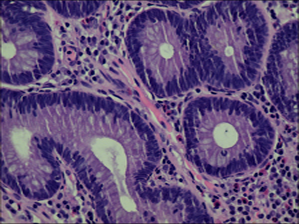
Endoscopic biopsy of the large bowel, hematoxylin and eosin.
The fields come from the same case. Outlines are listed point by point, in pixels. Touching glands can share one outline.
Epithelium in the picture above:
0,0 0,80 21,84 48,73 53,53 49,27 40,19 44,5 40,0
0,89 0,180 44,199 59,188 54,148 93,193 103,223 212,223 189,191 148,186 160,150 129,108 90,93
48,0 50,5 59,13 70,18 79,18 90,13 93,14 96,9 104,1 104,0
251,0 218,0 195,22 158,9 139,14 125,42 148,90 173,95 199,80 219,88 249,84 267,34
148,0 159,4 170,4 182,8 191,7 194,4 201,1 201,0
189,103 183,117 186,155 200,171 228,175 263,159 274,131 253,106 216,97 198,97
298,19 280,26 263,78 267,94 291,121 298,121
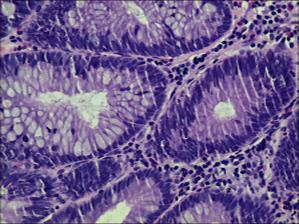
Epithelium in the picture above:
0,37 3,36 8,27 16,26 31,9 39,4 40,0 0,0
0,156 52,165 109,152 161,105 167,77 121,57 6,54 0,58
0,163 0,223 37,223 47,215 50,198 57,195 52,186 54,180 39,174 15,173
24,31 36,46 174,56 213,42 230,15 224,0 50,0
171,180 162,180 156,169 131,172 88,203 64,207 46,223 152,223 175,196 169,190
119,164 109,159 96,163 87,162 76,168 62,181 67,189 66,194 77,198 87,191 97,189 120,173
290,57 269,51 257,62 236,55 209,68 183,104 171,102 155,129 157,152 188,162 251,140 293,92
159,223 272,223 274,216 262,203 204,191 189,196
298,109 295,111 294,117 289,120 289,134 280,141 273,169 273,175 278,182 284,184 287,189 298,191
Impression: low-grade intraepithelial neoplasia.